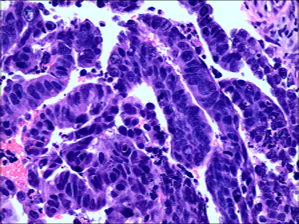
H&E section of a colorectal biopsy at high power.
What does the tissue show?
Colorectal adenocarcinoma.